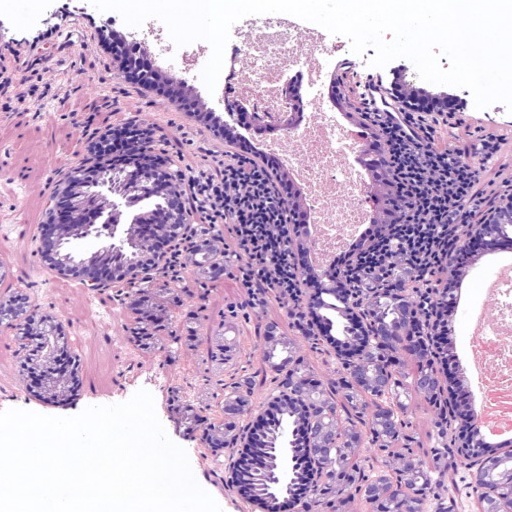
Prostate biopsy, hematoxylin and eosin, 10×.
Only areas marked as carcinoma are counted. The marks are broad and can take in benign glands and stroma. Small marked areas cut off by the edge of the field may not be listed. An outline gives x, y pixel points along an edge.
Adenocarcinoma of the prostate, Gleason pattern 4 in about 25% of the tissue.
Pattern 4:
126,314 136,367 163,380 162,415 171,433 202,457 219,460 239,451 274,397 307,400 319,484 292,511 511,511 511,452 465,467 455,459 441,364 404,271 381,266 358,288 358,305 380,343 364,365 339,367 303,346 283,324 255,330 239,317 222,317 220,306 237,271 230,247 220,240 202,242 190,254 194,301 186,315 178,317 148,294